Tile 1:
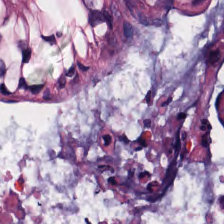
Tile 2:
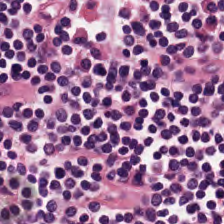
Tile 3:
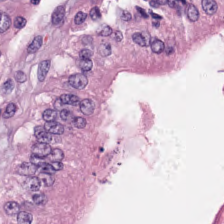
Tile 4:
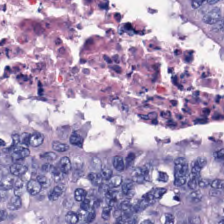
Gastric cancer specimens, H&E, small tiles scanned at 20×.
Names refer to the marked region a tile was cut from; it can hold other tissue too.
Tile 1: mucin.
Tile 2: lymphocyte aggregate.
Tile 3: tumor epithelium.
Tile 4: debris.